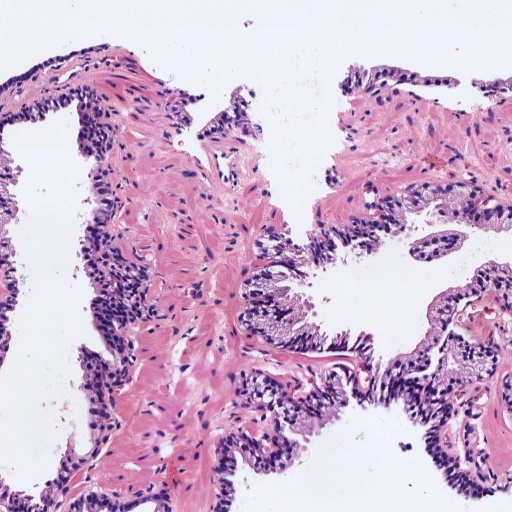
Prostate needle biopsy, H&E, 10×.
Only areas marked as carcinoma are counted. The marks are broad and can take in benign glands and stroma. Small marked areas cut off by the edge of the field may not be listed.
Benign prostatic tissue; no carcinoma.